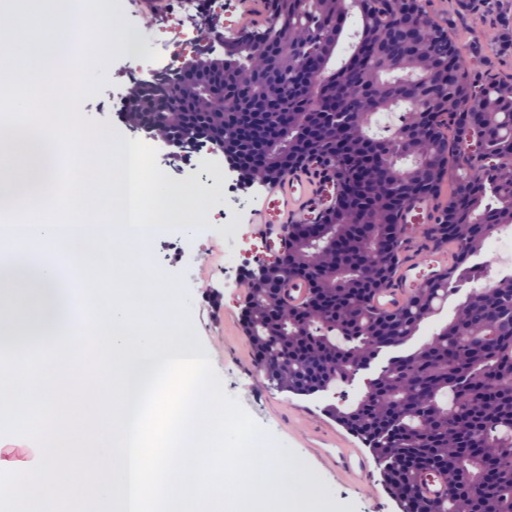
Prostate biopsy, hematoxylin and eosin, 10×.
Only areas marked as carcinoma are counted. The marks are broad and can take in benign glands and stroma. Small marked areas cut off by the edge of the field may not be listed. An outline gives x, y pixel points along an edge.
Diagnosis: prostatic adenocarcinoma
Gleason pattern 4: about 85% of the tissue
Cribriform glands are present.
Pattern 4:
255,0 253,22 200,32 250,59 181,64 128,110 132,135 278,201 246,291 252,384 325,415 400,511 511,511 511,67 474,56 437,0